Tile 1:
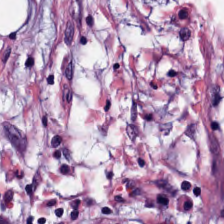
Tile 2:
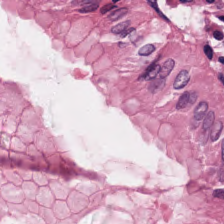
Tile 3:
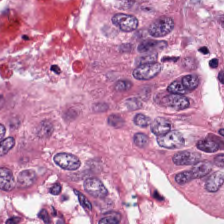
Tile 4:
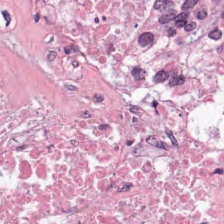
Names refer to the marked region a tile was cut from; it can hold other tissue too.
Gastric cancer specimens, H&E, small tiles scanned at 20×.
Tile 1: stroma.
Tile 2: normal mucosa.
Tile 3: tumor epithelium.
Tile 4: debris.